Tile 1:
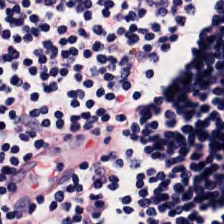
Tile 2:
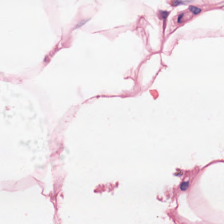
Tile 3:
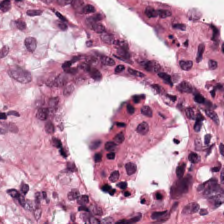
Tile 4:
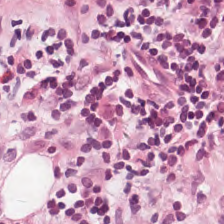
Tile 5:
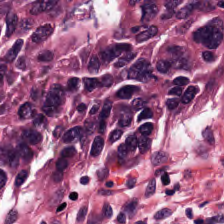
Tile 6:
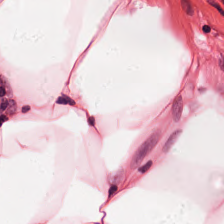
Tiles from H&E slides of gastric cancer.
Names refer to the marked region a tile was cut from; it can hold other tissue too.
Tile 1: lymphocyte aggregate.
Tile 2: adipose tissue.
Tile 3: tumor epithelium.
Tile 4: lymphocyte aggregate.
Tile 5: tumor epithelium.
Tile 6: adipose tissue.